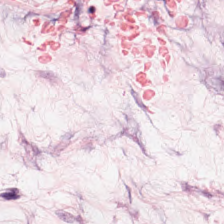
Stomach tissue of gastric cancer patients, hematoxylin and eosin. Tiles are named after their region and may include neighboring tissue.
Mucin.